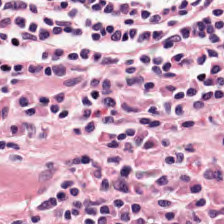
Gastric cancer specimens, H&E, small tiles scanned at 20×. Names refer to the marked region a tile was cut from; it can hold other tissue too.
Region of lymphocyte aggregate.
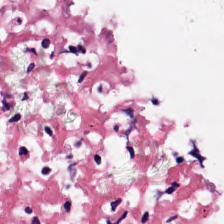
Region of debris.
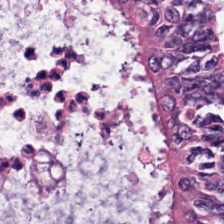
Region of debris.
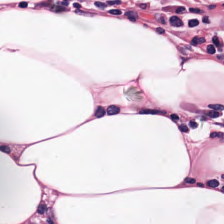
Region of adipose tissue.
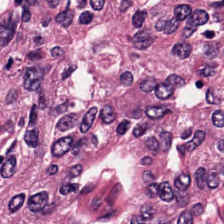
Region of tumor epithelium.
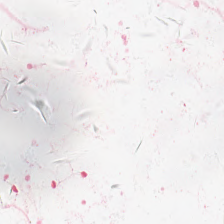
Region of mucin.